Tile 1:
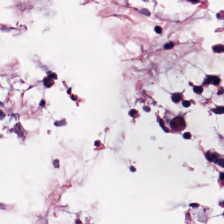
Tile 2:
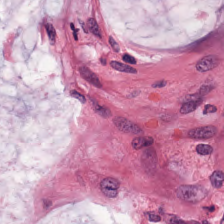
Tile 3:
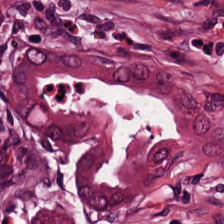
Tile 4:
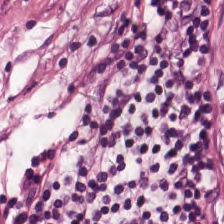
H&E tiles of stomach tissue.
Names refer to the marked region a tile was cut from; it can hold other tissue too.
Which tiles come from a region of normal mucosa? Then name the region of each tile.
None of them.
Tile 1: mucus.
Tile 2: mucus.
Tile 3: tumor epithelium.
Tile 4: lymphocyte aggregate.